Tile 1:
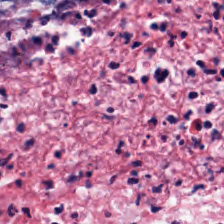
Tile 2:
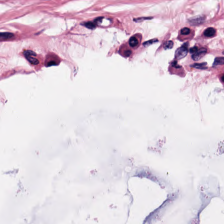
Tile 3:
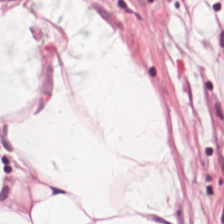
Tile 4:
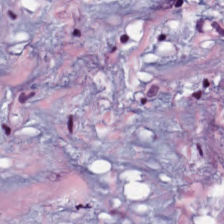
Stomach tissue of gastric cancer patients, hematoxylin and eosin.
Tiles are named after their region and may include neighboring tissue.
Tile 1: debris.
Tile 2: mucus.
Tile 3: adipose tissue.
Tile 4: mucus.